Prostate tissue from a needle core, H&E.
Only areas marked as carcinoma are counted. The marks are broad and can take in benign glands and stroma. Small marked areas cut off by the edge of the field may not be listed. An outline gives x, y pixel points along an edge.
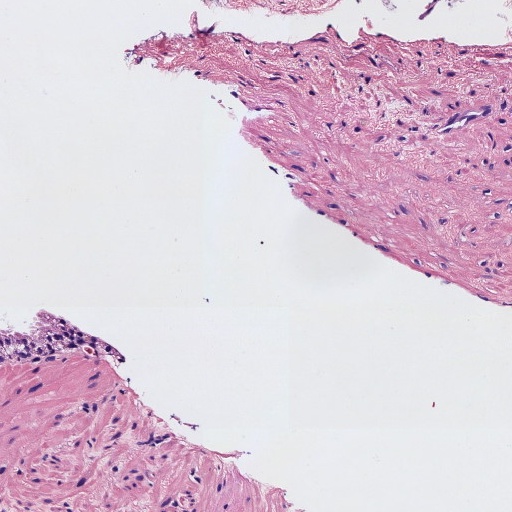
Benign prostatic tissue; no carcinoma.